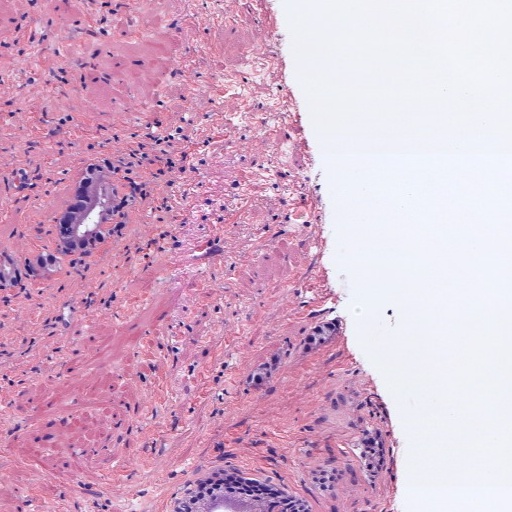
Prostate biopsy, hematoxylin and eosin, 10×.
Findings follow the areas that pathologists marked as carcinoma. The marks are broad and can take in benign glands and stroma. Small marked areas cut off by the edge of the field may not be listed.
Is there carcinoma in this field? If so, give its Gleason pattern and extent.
Yes: prostatic adenocarcinoma, Gleason pattern 3.
Pattern 3 in about 5% of the tissue.